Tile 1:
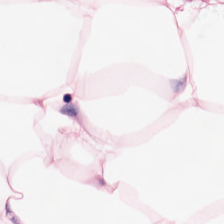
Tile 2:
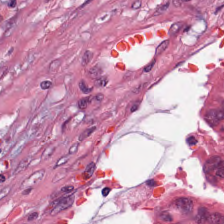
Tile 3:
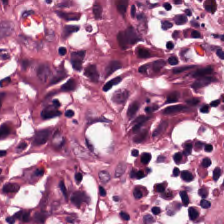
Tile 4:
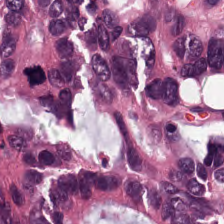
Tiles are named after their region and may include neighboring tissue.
Tiles from H&E slides of gastric cancer.
Tile 1: adipose tissue.
Tile 2: stroma.
Tile 3: tumor epithelium.
Tile 4: tumor epithelium.